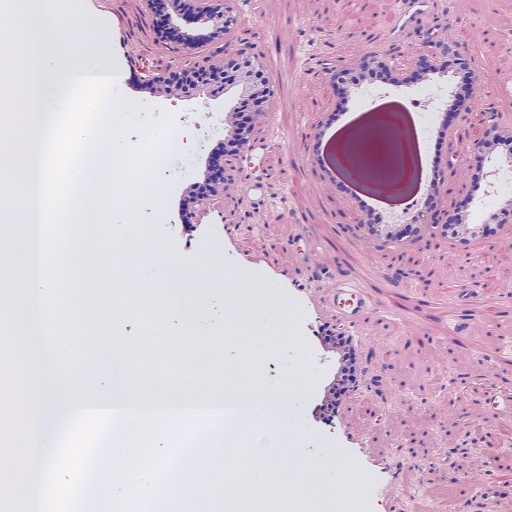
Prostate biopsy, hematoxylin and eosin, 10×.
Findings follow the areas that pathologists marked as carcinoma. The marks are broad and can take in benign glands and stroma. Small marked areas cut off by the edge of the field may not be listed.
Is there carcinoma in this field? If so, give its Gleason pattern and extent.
No carcinoma. Benign prostate.